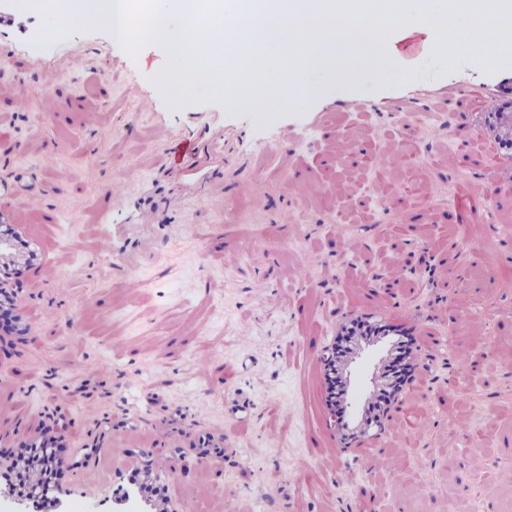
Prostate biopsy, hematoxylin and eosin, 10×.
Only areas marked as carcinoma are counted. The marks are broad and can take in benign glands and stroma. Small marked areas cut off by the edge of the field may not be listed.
Adenocarcinoma of the prostate, Gleason pattern 4 in under 5% of the tissue.